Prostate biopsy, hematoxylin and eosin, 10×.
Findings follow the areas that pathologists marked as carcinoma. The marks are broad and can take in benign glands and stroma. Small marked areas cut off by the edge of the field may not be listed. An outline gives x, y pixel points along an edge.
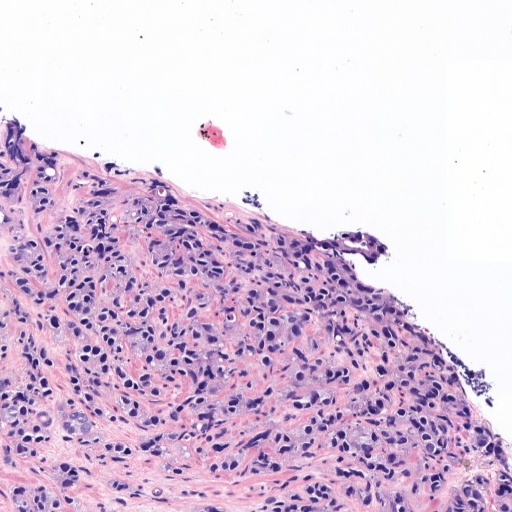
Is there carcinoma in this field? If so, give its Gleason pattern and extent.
Yes: adenocarcinoma, Gleason pattern 5.
Pattern 5 in about 90% of the tissue.
Pattern 5:
(4, 241) (0, 511) (437, 511) (494, 467) (478, 404) (312, 245) (124, 181)
(0, 146) (0, 234) (4, 228) (2, 215) (37, 212) (48, 192) (48, 179) (44, 173) (19, 153)